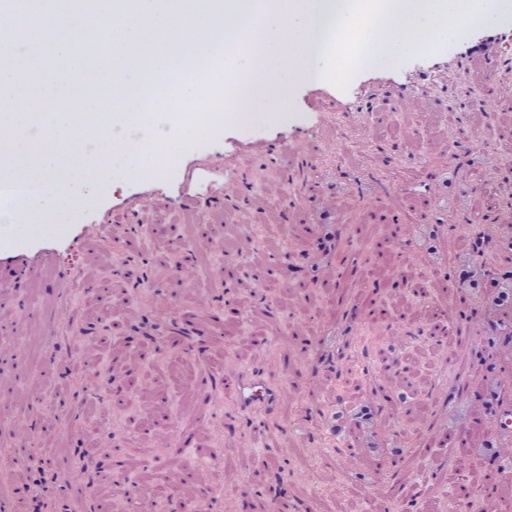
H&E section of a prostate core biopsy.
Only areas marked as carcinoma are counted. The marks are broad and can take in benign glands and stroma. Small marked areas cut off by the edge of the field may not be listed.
Diagnosis: adenocarcinoma of the prostate
Gleason pattern 5: about 25% of the tissue